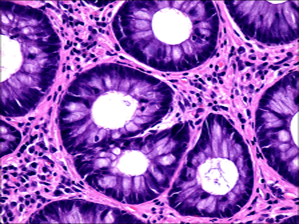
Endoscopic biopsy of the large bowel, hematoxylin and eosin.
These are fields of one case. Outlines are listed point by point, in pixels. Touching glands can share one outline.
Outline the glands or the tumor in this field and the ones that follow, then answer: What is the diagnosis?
Epithelium in the picture above:
0,0 0,34 16,40 23,57 20,69 0,82 0,114 24,115 43,99 43,91 52,83 60,42 40,9
0,120 0,156 13,151 18,145 20,133 8,123
30,217 30,223 143,223 118,208 82,199 51,202
76,73 58,108 56,124 66,150 78,155 77,171 92,187 121,202 140,203 156,197 176,170 191,122 179,122 158,133 151,130 144,139 135,136 159,122 171,108 172,89 151,75 114,63
114,18 113,31 123,49 156,69 189,69 215,53 218,17 211,0 125,0
221,115 210,113 201,135 170,191 169,204 182,215 231,216 251,193 247,146
225,0 230,15 247,39 284,44 298,37 298,0
277,81 260,99 255,132 268,163 298,185 298,71
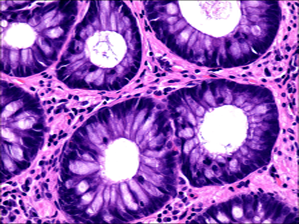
Epithelium in the picture above:
0,0 0,72 27,76 42,71 65,39 76,14 76,0
0,80 0,182 29,165 49,127 44,123 45,116 37,94 29,94
91,0 56,74 71,88 119,89 139,67 136,21 122,0
271,92 212,79 102,107 63,146 59,204 84,223 130,223 175,196 177,166 193,186 244,177 268,163 278,134
143,0 156,36 205,66 252,62 269,47 280,19 277,0
298,215 271,193 250,193 196,212 186,223 298,223
Low-grade intraepithelial neoplasia.